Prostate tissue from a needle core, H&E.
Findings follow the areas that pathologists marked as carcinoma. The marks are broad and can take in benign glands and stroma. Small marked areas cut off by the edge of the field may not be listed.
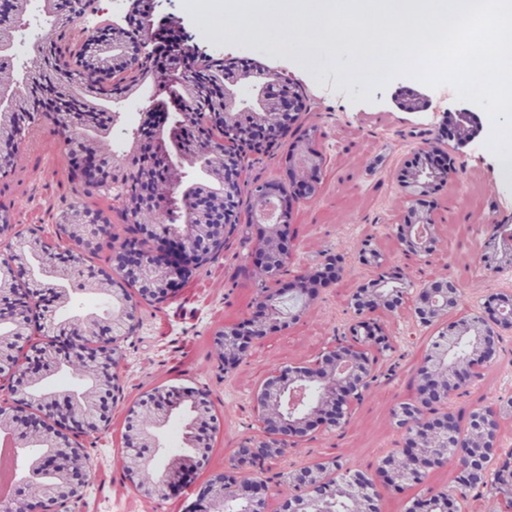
Diagnosis: prostatic adenocarcinoma
Gleason pattern 3: about 35% of the tissue